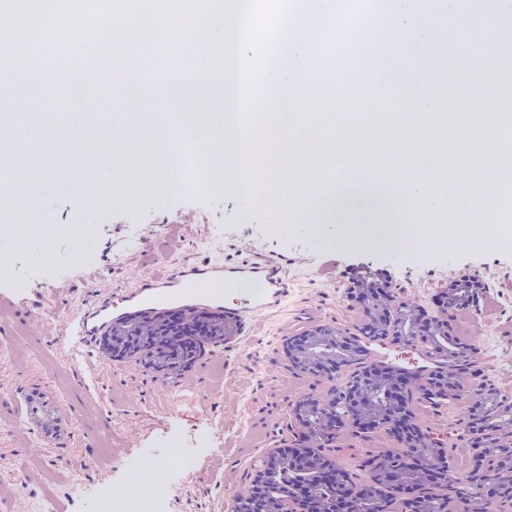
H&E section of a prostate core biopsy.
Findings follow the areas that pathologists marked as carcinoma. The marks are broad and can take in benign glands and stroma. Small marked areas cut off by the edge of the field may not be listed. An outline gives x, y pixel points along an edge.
Adenocarcinoma, Gleason pattern 4 in about 45% of the tissue.
Pattern 4:
(92, 342) (105, 368) (141, 361) (152, 375) (161, 378) (190, 369) (204, 356) (255, 347) (248, 340) (248, 314) (219, 309) (131, 314) (98, 333)
(343, 268) (336, 283) (362, 323) (316, 323) (275, 346) (312, 383) (294, 402) (297, 433) (263, 453) (227, 511) (511, 511) (511, 388) (465, 331) (495, 294) (486, 269) (413, 304) (382, 268)